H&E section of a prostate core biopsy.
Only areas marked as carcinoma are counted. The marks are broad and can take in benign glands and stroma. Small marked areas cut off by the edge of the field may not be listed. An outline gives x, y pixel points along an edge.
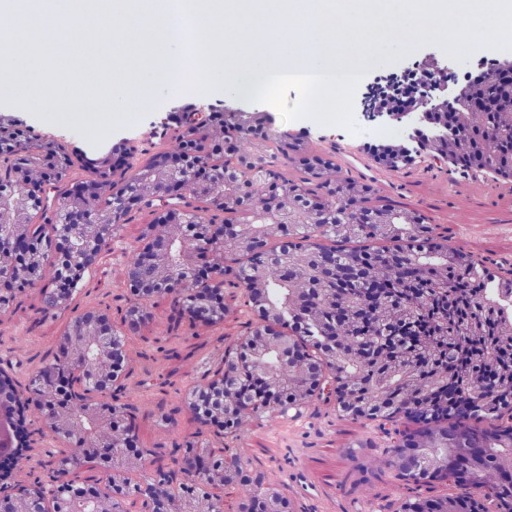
Prostatic adenocarcinoma, Gleason pattern 4 in about 70% of the tissue.
Cribriform glands are present.
Pattern 4:
0,374 0,483 20,468 25,456 24,420 21,410 17,407 18,403 11,387
29,372 28,390 41,401 46,432 59,447 0,489 0,511 297,511 277,487 260,484 233,443 214,447 205,480 151,473 139,420 119,394 131,366 117,334 152,327 138,306 121,314 82,310
0,116 0,316 51,272 28,332 51,329 112,231 166,206 171,215 130,264 130,293 172,293 179,320 208,329 223,318 210,267 257,254 248,288 277,319 252,326 188,389 197,422 216,435 258,431 319,399 326,381 353,426 404,428 367,457 366,476 402,491 452,483 474,494 417,511 483,511 480,499 511,511 511,426 501,423 511,410 510,266 447,241 402,204 372,204 374,185 355,172 300,160 292,177 285,167 309,143 305,131 253,162 214,112 185,129 186,156 154,154 119,181 92,185 69,156
511,61 462,85 460,95 472,109 466,115 435,112 429,116 430,120 448,125 450,134 446,139 414,141 414,146 431,156 472,168 485,179 511,185